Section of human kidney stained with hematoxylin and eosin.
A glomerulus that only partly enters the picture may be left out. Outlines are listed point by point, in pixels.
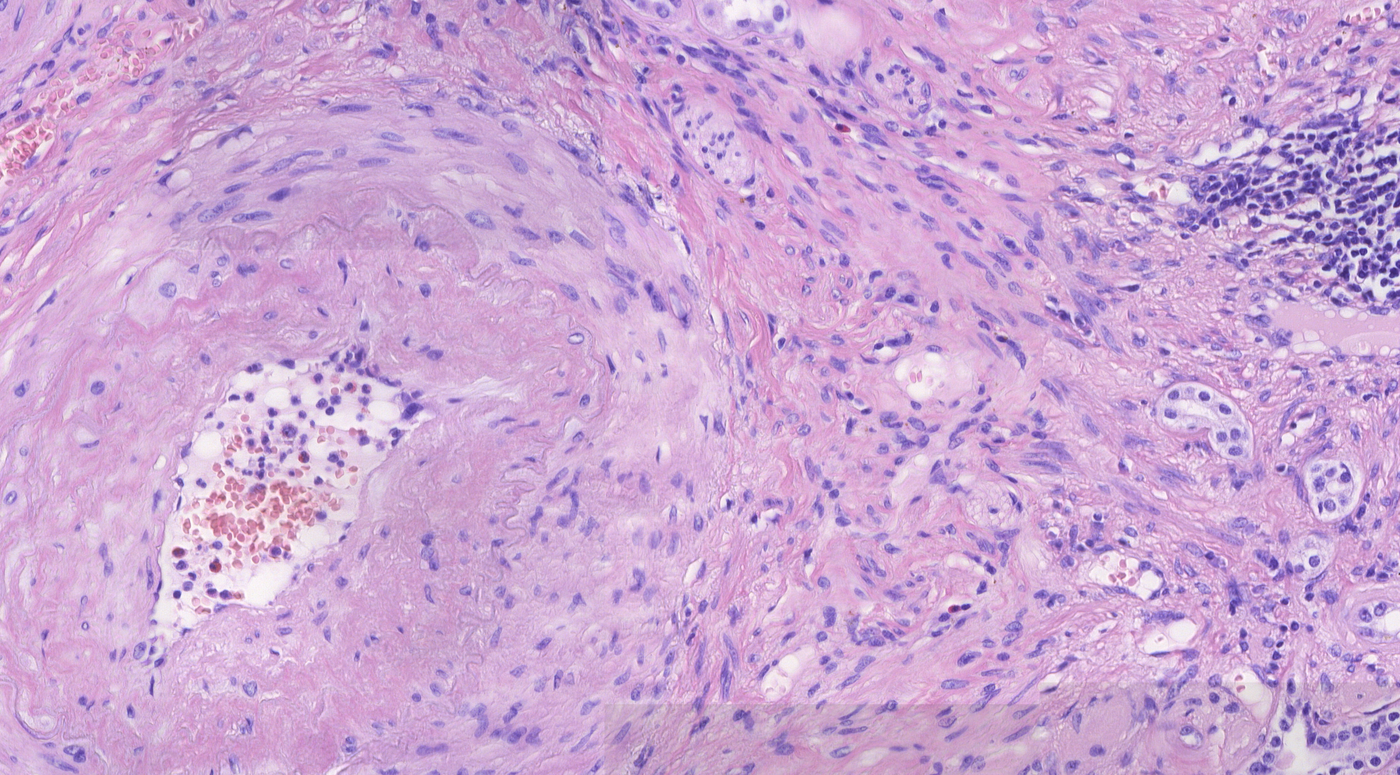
No glomeruli in this field.